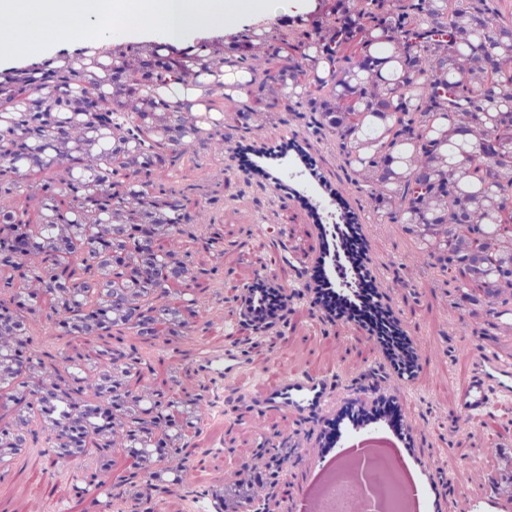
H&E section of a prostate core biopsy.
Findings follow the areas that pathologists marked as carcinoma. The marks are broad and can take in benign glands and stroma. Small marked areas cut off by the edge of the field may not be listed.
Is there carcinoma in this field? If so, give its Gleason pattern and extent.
Yes: adenocarcinoma of the prostate, Gleason pattern 4.
Pattern 4 in about 65% of the tissue.
Cribriform pattern: absent.